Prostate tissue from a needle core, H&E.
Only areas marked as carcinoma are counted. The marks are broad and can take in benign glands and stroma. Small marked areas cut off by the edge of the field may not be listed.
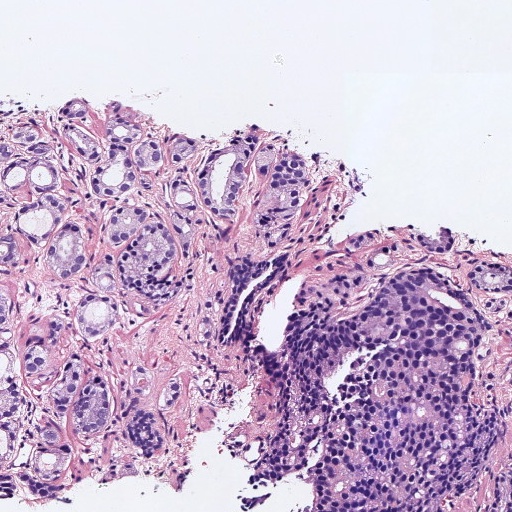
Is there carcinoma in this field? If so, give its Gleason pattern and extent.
Yes: prostatic adenocarcinoma, Gleason patterns 4 and 3.
Pattern 4 in about 25% and pattern 3 in about 20% of the tissue.
Cribriform glands are present.